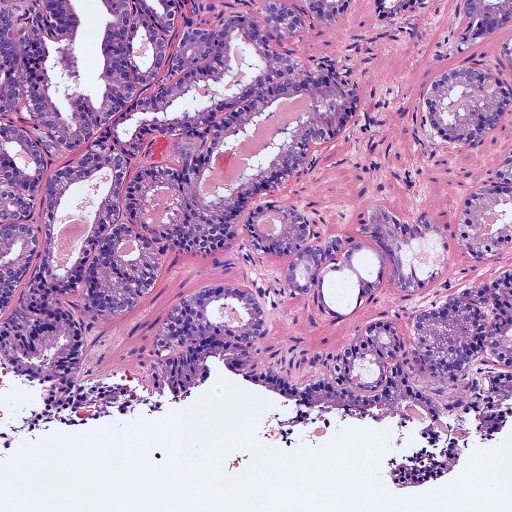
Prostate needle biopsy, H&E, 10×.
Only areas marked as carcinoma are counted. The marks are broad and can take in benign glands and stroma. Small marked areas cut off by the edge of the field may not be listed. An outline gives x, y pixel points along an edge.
Adenocarcinoma of the prostate, Gleason pattern 3 in nearly all of the tissue.
Pattern 3:
0,0 0,391 38,390 0,451 159,414 214,367 279,398 266,440 393,422 384,473 431,483 511,428 511,0 98,0 98,92 77,0